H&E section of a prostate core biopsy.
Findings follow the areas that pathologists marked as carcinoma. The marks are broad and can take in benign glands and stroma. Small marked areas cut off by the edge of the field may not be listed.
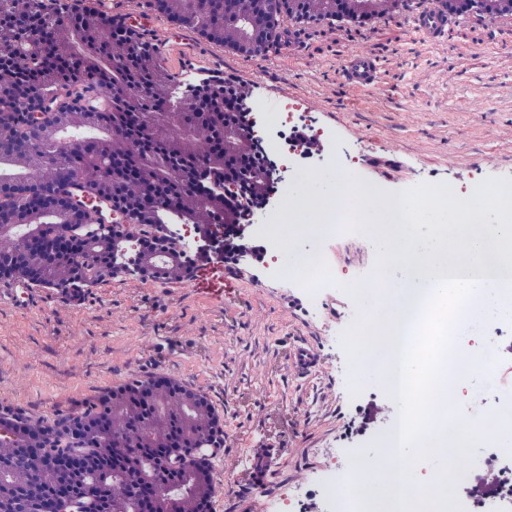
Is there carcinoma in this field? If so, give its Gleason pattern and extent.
Yes: prostatic adenocarcinoma, Gleason pattern 4.
Pattern 4 in about 50% of the tissue.
Cribriform glands are present.